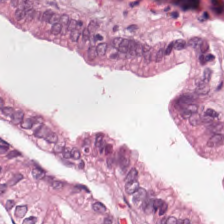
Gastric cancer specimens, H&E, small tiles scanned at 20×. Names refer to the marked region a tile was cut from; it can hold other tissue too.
Tissue class: tumor epithelium.
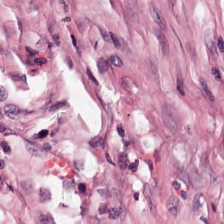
Tissue class: stroma.
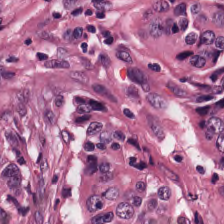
Tissue class: tumor epithelium.
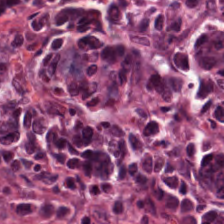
Tissue class: tumor epithelium.